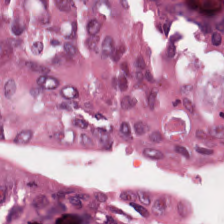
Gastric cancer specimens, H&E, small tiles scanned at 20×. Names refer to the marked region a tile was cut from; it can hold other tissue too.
Tissue class: tumor epithelium.
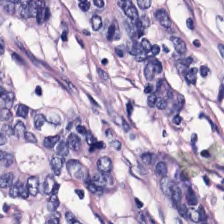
Tissue class: tumor epithelium.
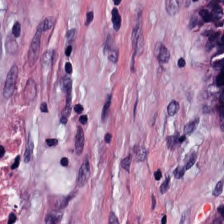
Tissue class: stroma.
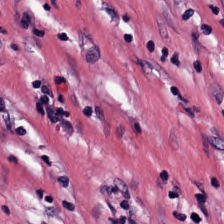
Tissue class: muscle.